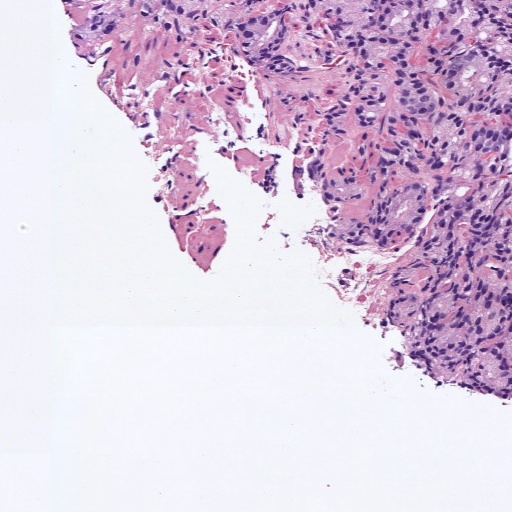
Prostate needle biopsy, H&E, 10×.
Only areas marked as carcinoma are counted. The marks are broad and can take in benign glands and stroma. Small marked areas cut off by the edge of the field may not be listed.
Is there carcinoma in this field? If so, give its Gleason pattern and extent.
Yes: adenocarcinoma of the prostate, Gleason pattern 4.
Pattern 4 in about 85% of the tissue.